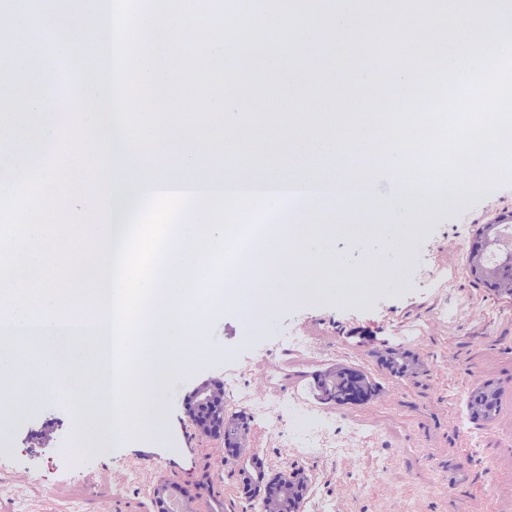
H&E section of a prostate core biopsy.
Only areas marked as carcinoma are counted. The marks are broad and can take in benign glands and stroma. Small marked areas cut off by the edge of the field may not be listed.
Prostatic adenocarcinoma, Gleason pattern 3 in about 80% of the tissue.